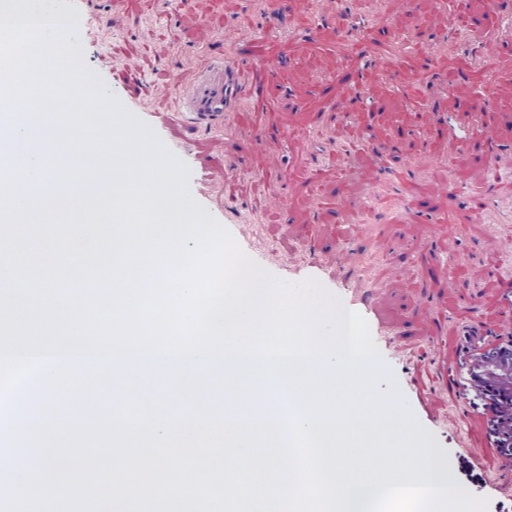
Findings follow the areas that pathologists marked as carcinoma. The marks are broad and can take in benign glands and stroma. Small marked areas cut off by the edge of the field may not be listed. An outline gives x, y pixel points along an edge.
Prostate biopsy, hematoxylin and eosin, 10×.
Adenocarcinoma of the prostate, Gleason pattern 4 in under 5% of the tissue.
Pattern 4:
(509, 286) (505, 300) (506, 335) (492, 346) (474, 348) (461, 356) (456, 369) (456, 382) (461, 398) (479, 417) (498, 455) (499, 462) (511, 481) (511, 287)